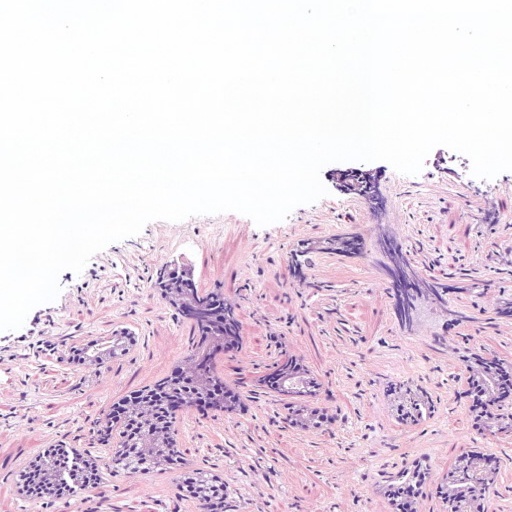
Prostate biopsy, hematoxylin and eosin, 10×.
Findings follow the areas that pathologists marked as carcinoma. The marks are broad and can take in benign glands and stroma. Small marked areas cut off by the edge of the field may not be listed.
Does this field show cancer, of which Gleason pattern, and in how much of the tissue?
Yes: adenocarcinoma of the prostate, Gleason pattern 4.
Pattern 4 in about 50% of the tissue.
No cribriform glands.